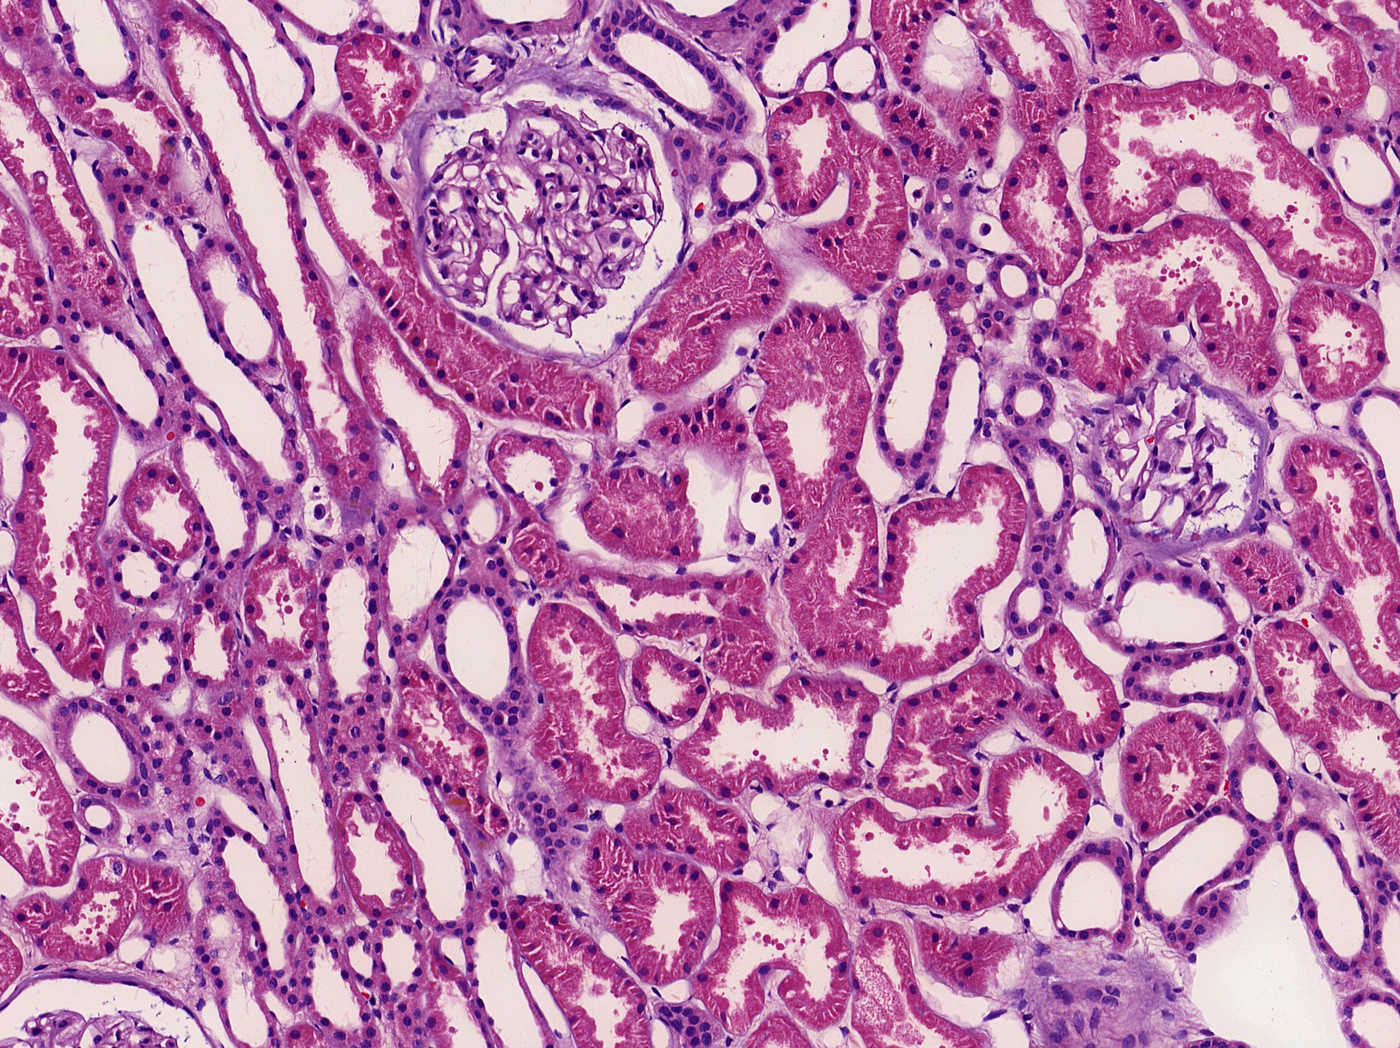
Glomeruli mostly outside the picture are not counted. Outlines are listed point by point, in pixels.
Renal histology.
2 glomeruli, none sclerosed.
Normal:
- 531,64 486,77 416,142 409,236 457,316 545,353 634,332 676,253 685,157 626,82
- 1165,351 1083,432 1074,492 1097,546 1151,565 1209,561 1256,523 1276,466 1260,411 1224,365